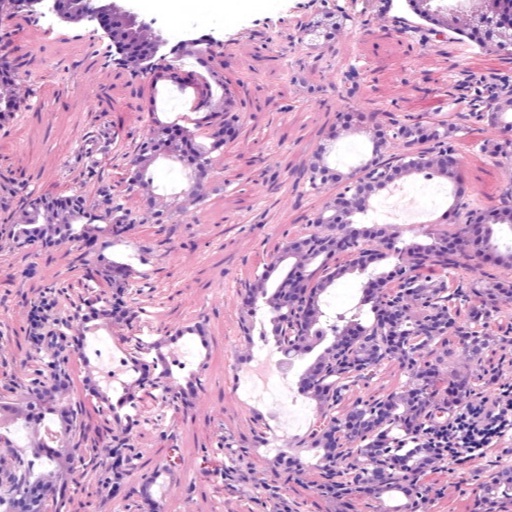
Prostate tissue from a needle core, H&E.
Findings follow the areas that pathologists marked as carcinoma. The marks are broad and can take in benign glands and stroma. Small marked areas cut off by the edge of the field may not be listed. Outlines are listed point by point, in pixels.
Adenocarcinoma, Gleason pattern 4 in under 5% of the tissue.
Pattern 4:
511,95 499,100 489,109 490,133 477,144 474,153 478,164 488,170 497,170 507,179 499,198 501,205 511,208